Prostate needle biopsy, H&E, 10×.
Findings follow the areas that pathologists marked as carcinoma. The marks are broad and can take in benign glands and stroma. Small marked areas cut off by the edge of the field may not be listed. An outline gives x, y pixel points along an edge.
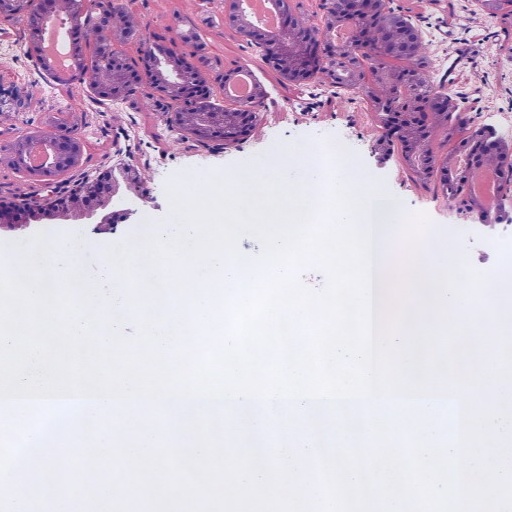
Adenocarcinoma of the prostate, Gleason pattern 3 in about 85% of the tissue.
Pattern 3:
(0, 0) (0, 154) (48, 184) (114, 148) (172, 161) (341, 124) (511, 187) (511, 0)